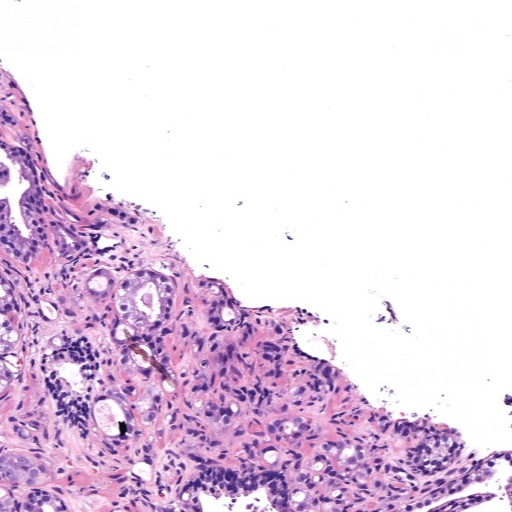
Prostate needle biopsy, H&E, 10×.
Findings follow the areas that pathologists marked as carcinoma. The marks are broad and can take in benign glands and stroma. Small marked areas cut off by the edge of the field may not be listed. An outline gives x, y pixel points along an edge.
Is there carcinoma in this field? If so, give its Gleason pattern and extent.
Yes: adenocarcinoma of the prostate, Gleason pattern 4.
Pattern 4 in under 5% of the tissue.
Pattern 4:
26,447 0,456 0,511 18,511 25,491 36,489 42,483 42,475